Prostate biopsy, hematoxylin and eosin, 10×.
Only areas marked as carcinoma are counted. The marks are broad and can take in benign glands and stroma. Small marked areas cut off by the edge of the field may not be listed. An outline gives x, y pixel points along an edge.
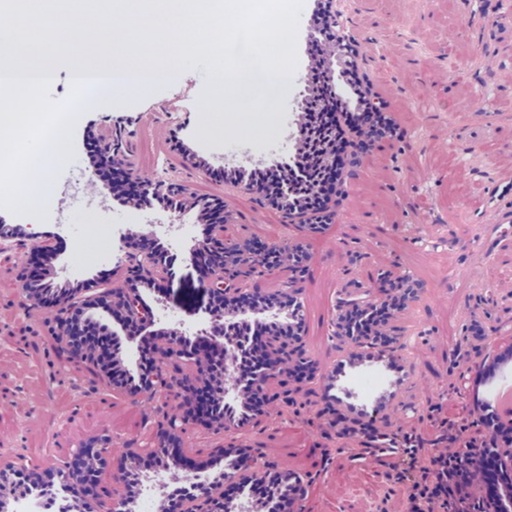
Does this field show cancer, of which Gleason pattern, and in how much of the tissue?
No carcinoma. Benign prostate.